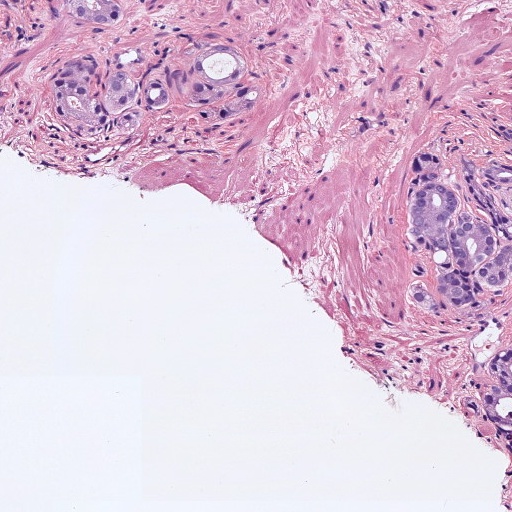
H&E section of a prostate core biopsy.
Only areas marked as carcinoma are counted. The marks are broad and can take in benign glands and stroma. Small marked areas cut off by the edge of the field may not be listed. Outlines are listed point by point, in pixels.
Diagnosis: adenocarcinoma of the prostate
Gleason pattern 3: about 10% of the tissue
Pattern 3:
418,184 399,213 412,242 439,269 444,303 470,326 511,334 511,242 484,209 435,180
510,357 495,365 483,378 482,384 479,388 479,401 488,418 498,425 511,439